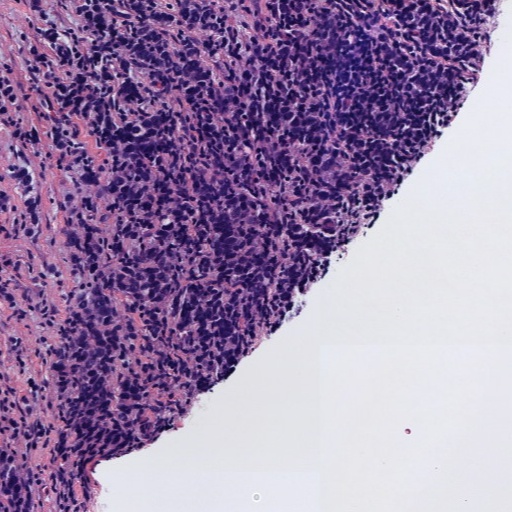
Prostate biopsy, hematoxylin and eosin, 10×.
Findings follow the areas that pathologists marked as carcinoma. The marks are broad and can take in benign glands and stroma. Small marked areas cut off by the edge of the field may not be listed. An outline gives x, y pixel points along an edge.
Diagnosis: adenocarcinoma of the prostate
Gleason pattern 5: nearly all of the tissue
Pattern 5:
(507, 0) (0, 0) (0, 511) (104, 511) (103, 464) (182, 431) (461, 114)